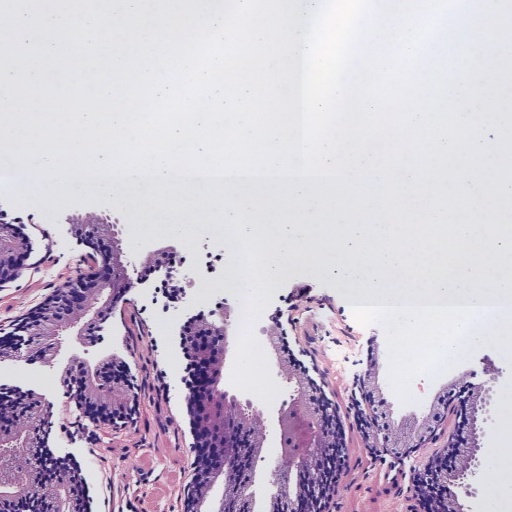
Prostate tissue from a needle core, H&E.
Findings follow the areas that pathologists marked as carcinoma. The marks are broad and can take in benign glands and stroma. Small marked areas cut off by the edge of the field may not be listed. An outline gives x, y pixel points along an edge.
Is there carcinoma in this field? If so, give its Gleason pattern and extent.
No carcinoma. Benign prostate.